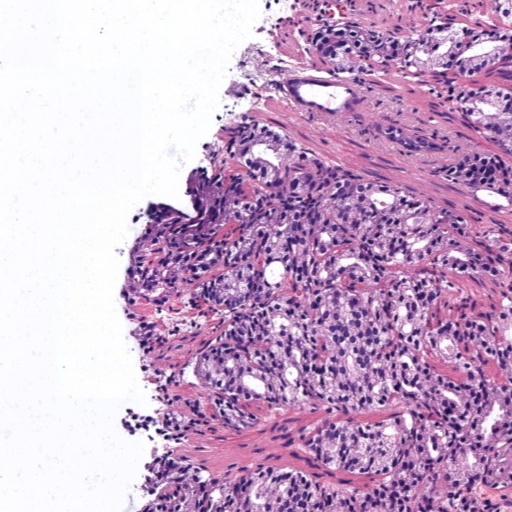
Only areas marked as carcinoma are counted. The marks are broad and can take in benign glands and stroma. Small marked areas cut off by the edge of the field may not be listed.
Prostate tissue from a needle core, H&E.
Adenocarcinoma, Gleason pattern 4 in about 80% of the tissue.
Cribriform pattern: absent.